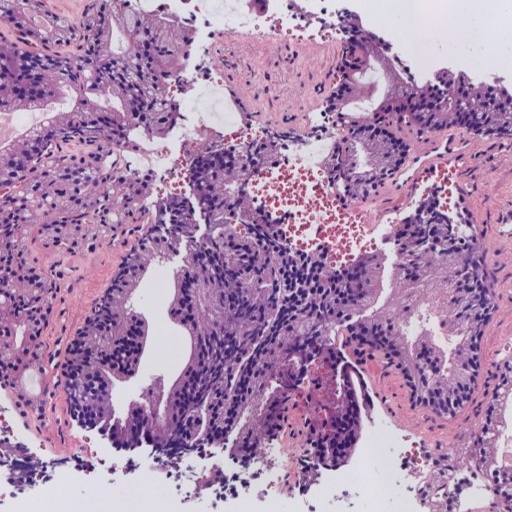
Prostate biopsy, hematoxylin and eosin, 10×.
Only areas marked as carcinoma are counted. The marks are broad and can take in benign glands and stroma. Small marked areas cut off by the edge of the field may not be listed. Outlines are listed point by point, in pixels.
Prostatic adenocarcinoma, Gleason pattern 4 in about 25% of the tissue.
Cribriform pattern: absent.
Pattern 4:
(171, 1) (0, 0) (0, 406) (31, 447) (55, 431) (63, 271) (139, 238) (203, 18)
(511, 341) (488, 377) (480, 424) (456, 465) (444, 511) (511, 511)